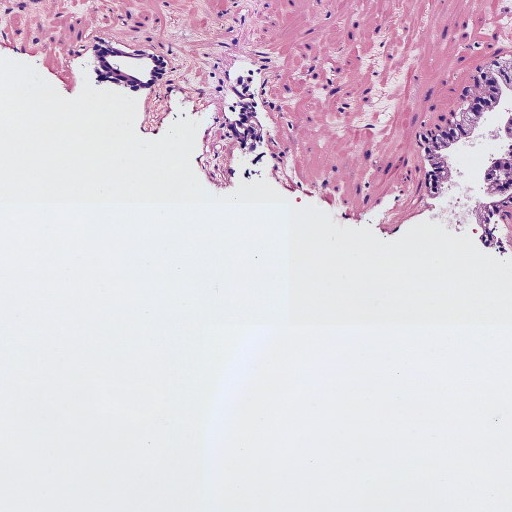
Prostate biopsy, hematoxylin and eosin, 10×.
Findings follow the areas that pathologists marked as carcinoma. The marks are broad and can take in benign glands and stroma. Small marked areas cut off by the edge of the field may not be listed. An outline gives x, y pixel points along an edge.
Benign prostatic tissue; no carcinoma.